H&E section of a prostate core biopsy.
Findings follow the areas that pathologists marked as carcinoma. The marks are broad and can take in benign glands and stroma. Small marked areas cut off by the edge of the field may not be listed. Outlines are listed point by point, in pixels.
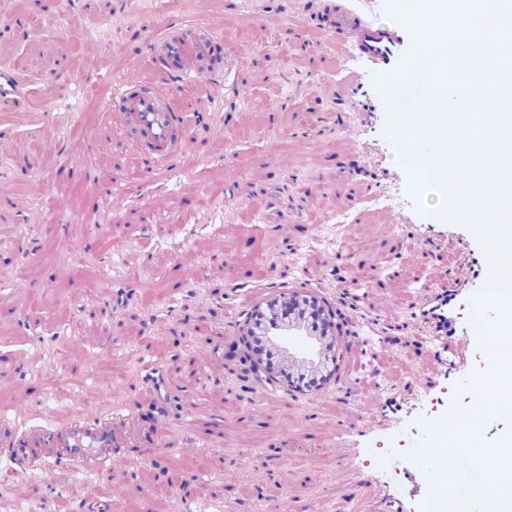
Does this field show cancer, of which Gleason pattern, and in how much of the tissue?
Benign prostatic tissue; no carcinoma.